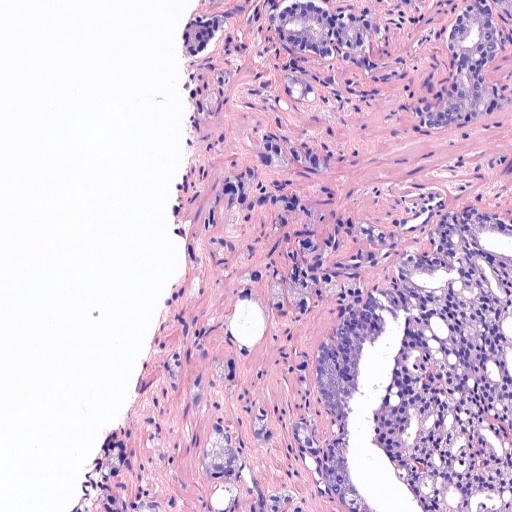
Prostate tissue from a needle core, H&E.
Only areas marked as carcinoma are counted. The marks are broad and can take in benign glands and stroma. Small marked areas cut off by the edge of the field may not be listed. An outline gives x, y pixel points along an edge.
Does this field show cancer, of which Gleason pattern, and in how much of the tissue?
Yes: adenocarcinoma, Gleason patterns 4 and 5.
Pattern 4 in about 30% and pattern 5 in about 5% of the tissue.
Cribriform glands are present.
Pattern 4:
(511, 215) (468, 203) (436, 215) (421, 244) (387, 256) (313, 343) (306, 374) (333, 426) (321, 470) (334, 509) (378, 511) (353, 477) (351, 414) (365, 348) (399, 323) (368, 442) (415, 511) (511, 511) (511, 251) (486, 245) (487, 235) (511, 240)
(511, 0) (469, 0) (445, 25) (441, 40) (452, 59) (450, 72) (431, 104) (417, 102) (411, 108) (411, 122) (420, 135) (474, 130) (502, 112) (503, 95) (493, 84) (492, 71) (511, 62)
Pattern 5:
(323, 164) (303, 142) (297, 139) (284, 138) (276, 132) (265, 133) (262, 139) (262, 149) (255, 155) (254, 162) (250, 166) (242, 168) (235, 174) (227, 175) (224, 180) (215, 186) (202, 213) (202, 224) (204, 230) (215, 232) (211, 230) (219, 224) (219, 221) (223, 216) (223, 209) (232, 201) (237, 201) (240, 204) (244, 212) (245, 222) (248, 224) (256, 222) (258, 211) (262, 207) (271, 203) (286, 203) (286, 206) (279, 213) (282, 210) (290, 210) (296, 213) (299, 211) (302, 203) (301, 197) (298, 193) (289, 192) (281, 194) (275, 191) (267, 191) (252, 197) (245, 186) (255, 178) (263, 168) (276, 167) (286, 169) (295, 164) (297, 166) (322, 172)
(285, 232) (282, 249) (274, 261) (250, 267) (237, 275) (235, 280) (240, 286) (263, 287) (273, 282) (269, 298) (271, 313) (280, 325) (288, 326) (300, 315) (306, 316) (314, 307) (315, 300) (309, 294) (309, 289) (316, 284) (333, 282) (335, 276) (324, 272) (327, 262) (322, 244) (310, 236) (296, 237)